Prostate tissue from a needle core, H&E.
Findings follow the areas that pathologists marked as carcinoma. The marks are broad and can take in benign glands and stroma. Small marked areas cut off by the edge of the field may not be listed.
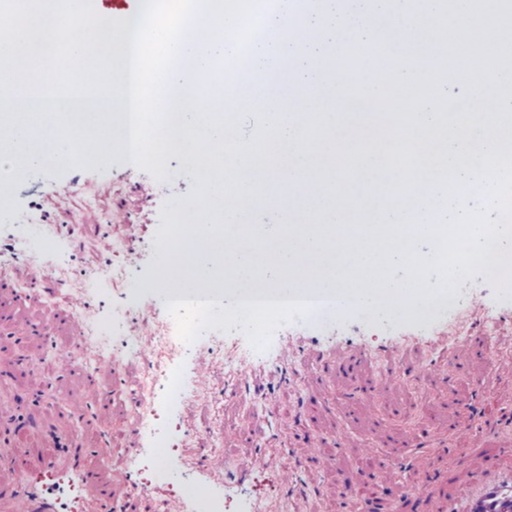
No carcinoma. Benign prostate.